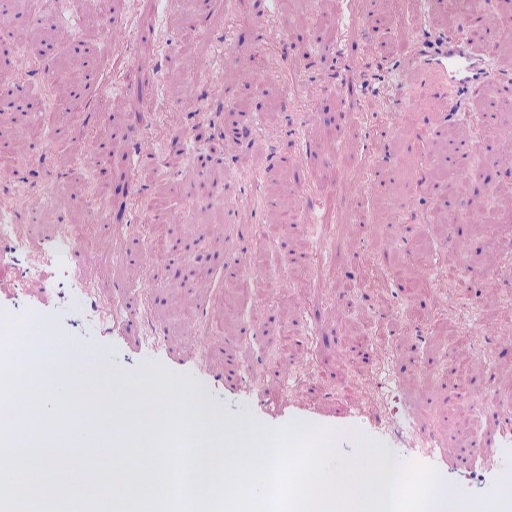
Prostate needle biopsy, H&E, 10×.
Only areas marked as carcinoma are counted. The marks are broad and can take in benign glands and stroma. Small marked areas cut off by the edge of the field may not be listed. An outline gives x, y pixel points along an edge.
Benign prostatic tissue; no carcinoma.